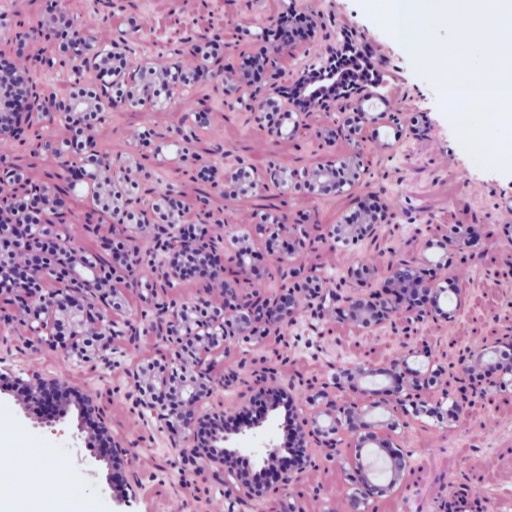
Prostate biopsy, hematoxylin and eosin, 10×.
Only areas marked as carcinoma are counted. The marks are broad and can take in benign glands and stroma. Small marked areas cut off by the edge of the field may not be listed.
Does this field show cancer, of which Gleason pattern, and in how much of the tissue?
Yes: adenocarcinoma of the prostate, Gleason patterns 4 and 3.
Pattern 4 in about 35% and pattern 3 in under 5% of the tissue.